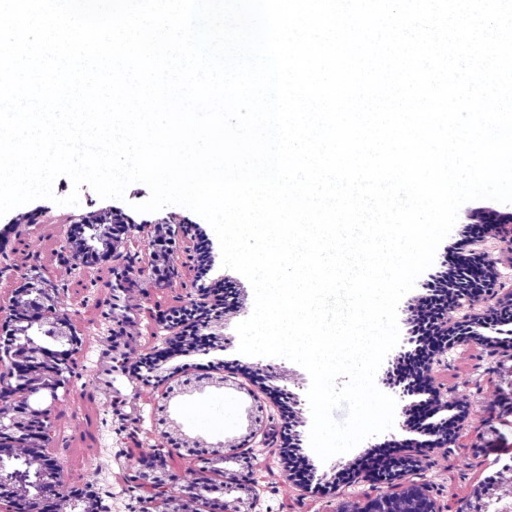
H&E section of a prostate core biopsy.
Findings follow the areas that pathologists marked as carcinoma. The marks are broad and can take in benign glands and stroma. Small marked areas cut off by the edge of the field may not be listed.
Prostatic adenocarcinoma, Gleason pattern 3 in about 15% and pattern 4 in about 15% of the tissue.